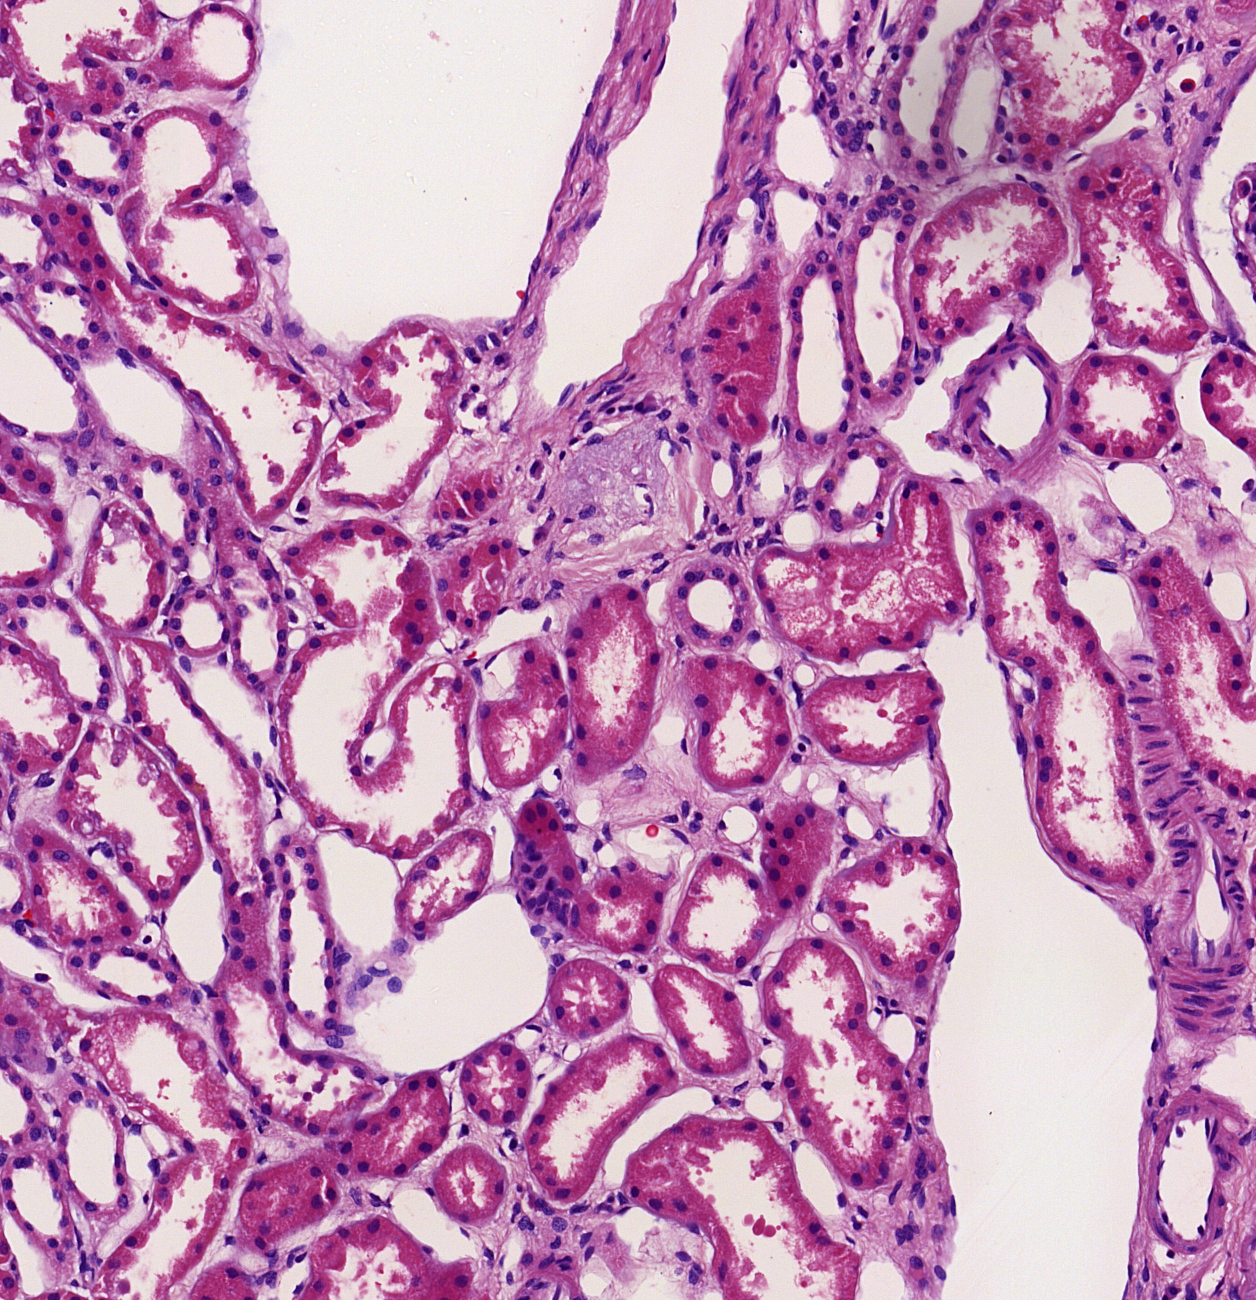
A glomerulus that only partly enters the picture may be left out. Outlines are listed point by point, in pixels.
Renal histology.
No whole glomerulus in this field.